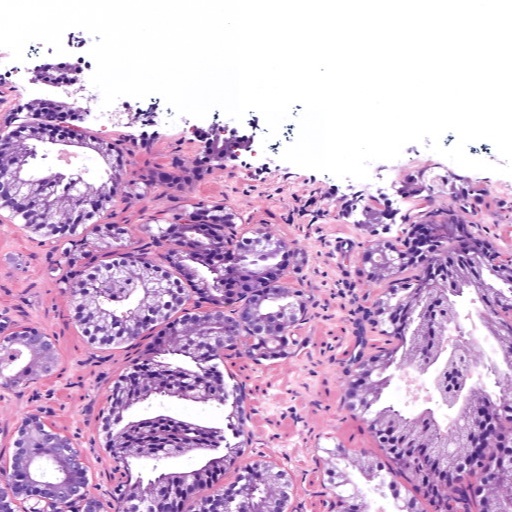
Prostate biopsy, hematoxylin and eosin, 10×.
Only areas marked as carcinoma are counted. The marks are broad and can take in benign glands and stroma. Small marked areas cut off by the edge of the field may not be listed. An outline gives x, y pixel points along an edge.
Adenocarcinoma, Gleason pattern 3 in under 5% of the tissue.
Pattern 3:
(8, 330) (0, 340) (0, 384) (14, 390) (22, 414) (11, 461) (14, 495) (18, 501) (36, 495) (53, 501) (76, 501) (92, 485) (93, 472) (74, 440) (45, 424) (37, 399) (37, 382) (61, 371) (66, 359) (43, 333)